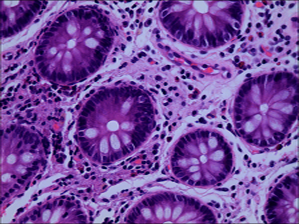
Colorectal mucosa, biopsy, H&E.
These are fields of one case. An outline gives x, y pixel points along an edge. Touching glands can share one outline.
Crypts in the picture above:
0,38 14,35 20,31 39,8 40,0 0,0
39,132 31,133 14,125 0,130 0,203 23,183 38,163 45,167 48,140
85,216 81,214 79,201 71,196 60,196 52,203 30,211 21,223 85,223
95,4 61,15 43,34 36,61 50,80 81,79 103,64 110,48 108,19
142,90 130,86 105,88 82,107 77,121 79,144 101,163 107,164 138,147 155,125 152,106
127,223 215,223 215,218 207,207 192,198 162,193 142,200 130,211
161,0 162,24 175,38 196,46 222,44 235,34 240,23 239,0
188,133 178,141 171,157 174,174 196,185 221,181 231,165 228,145 217,133 201,129
291,73 263,74 240,86 236,98 237,127 248,142 259,145 280,143 298,113 298,78
298,172 286,177 282,183 274,187 273,195 266,206 269,223 298,223
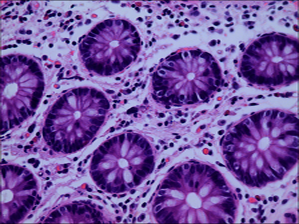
Crypts in the picture above:
21,56 0,58 0,134 33,113 43,90 37,64
2,165 0,223 18,223 32,207 36,185 31,174 22,167
101,213 89,200 74,201 52,212 42,223 100,223
100,91 80,87 56,101 43,126 43,136 51,148 68,153 82,148 91,139 108,107
124,20 105,20 83,39 80,52 87,68 100,74 112,74 135,58 139,37 134,27
139,134 115,136 100,147 100,152 93,157 92,175 104,190 121,192 129,186 138,184 140,179 152,170 154,163 151,149
213,57 207,52 190,50 161,62 153,75 153,87 159,99 189,104 206,97 219,83 220,71
162,182 153,205 158,223 232,223 233,199 221,175 197,162 180,165
293,115 262,111 226,133 223,152 239,180 261,186 280,178 295,162 298,119
244,51 241,71 252,82 276,85 298,79 297,41 280,35 267,35 254,41
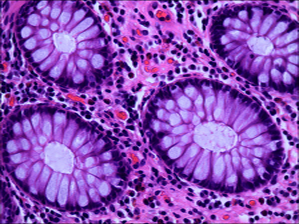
Crypts in the picture above:
14,111 0,134 0,155 25,192 55,209 91,209 114,200 130,166 108,137 60,107
0,183 0,223 12,223 13,217 18,210 10,201
26,0 16,21 16,37 36,72 73,88 99,83 111,73 103,27 85,3
150,99 144,131 180,177 235,193 266,184 278,171 280,133 246,95 216,80 195,78 167,84
212,17 214,48 229,66 256,85 286,92 298,89 298,22 268,6 224,7
Findings: benign colorectal glands without dysplasia.